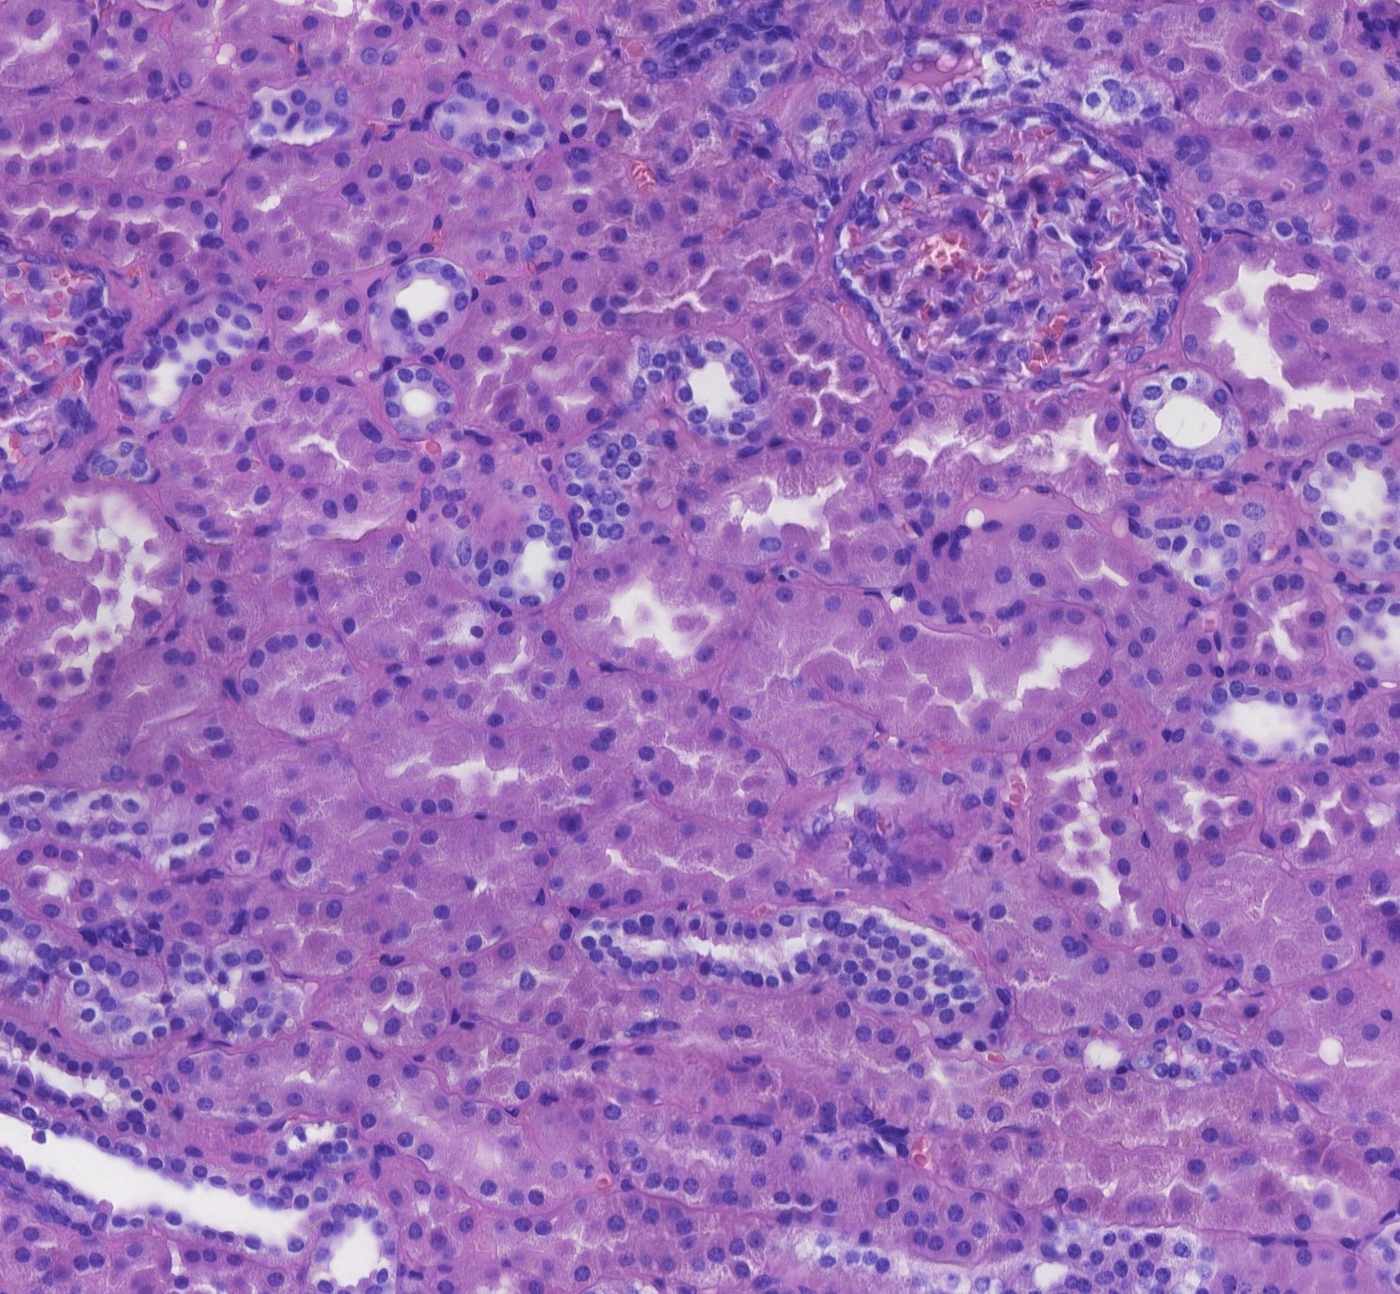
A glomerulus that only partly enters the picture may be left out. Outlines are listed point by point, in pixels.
Section of human kidney stained with H&E.
One non-sclerosed glomerulus.
Non-sclerosed:
- (1161, 185) (1059, 110) (922, 134) (862, 161) (833, 200) (816, 278) (848, 335) (907, 380) (959, 400) (1083, 395) (1141, 365) (1176, 311) (1184, 245)